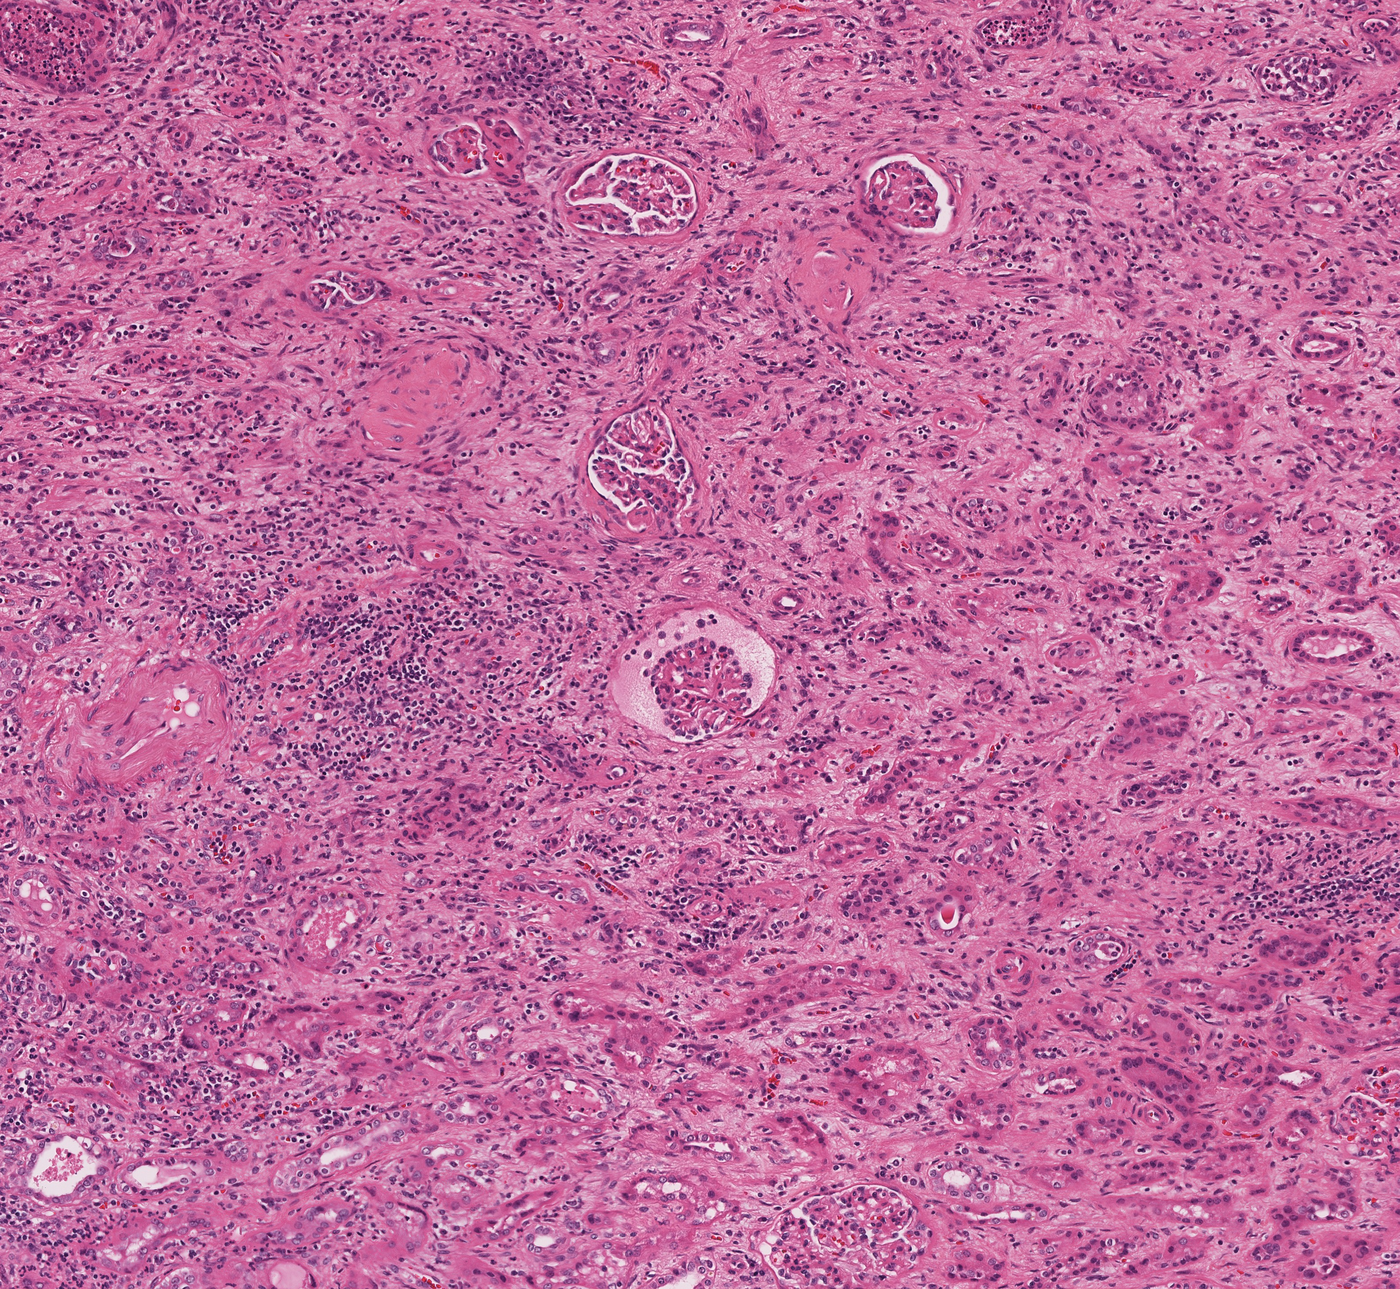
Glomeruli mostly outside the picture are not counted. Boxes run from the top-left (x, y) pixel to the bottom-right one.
Section of human kidney stained with hematoxylin and eosin.
9 glomeruli: 6 normal and 3 sclerosed, so 33% are sclerosed.
Sclerosed:
- (51, 653) to (234, 792)
- (359, 336) to (483, 447)
- (786, 227) to (877, 328)
Normal:
- (557, 145) to (711, 256)
- (575, 393) to (707, 537)
- (608, 601) to (790, 748)
- (749, 1180) to (924, 1288) (cut by the edge)
- (857, 152) to (961, 245)
- (1334, 1055) to (1399, 1165) (cut by the edge)